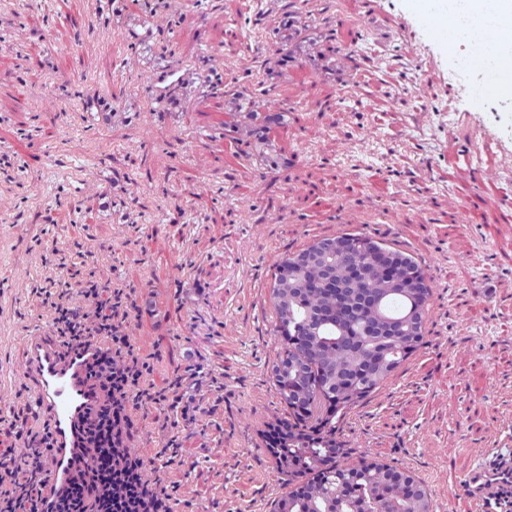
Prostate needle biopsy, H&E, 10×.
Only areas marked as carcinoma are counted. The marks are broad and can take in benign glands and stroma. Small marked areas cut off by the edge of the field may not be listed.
Prostatic adenocarcinoma, Gleason pattern 4 in about 15% of the tissue.